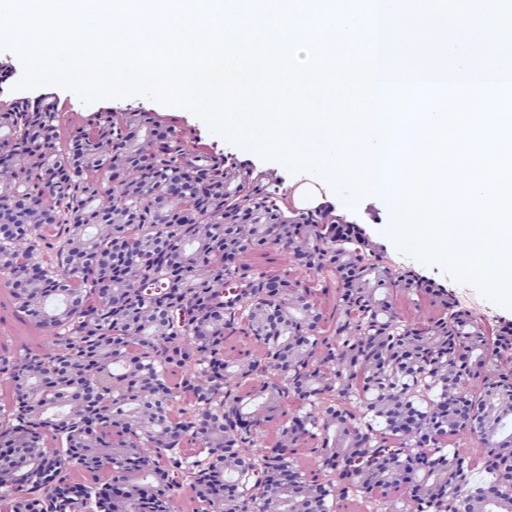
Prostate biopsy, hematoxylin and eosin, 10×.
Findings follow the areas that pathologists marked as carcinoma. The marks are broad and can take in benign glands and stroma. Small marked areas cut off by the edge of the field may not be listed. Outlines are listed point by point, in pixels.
Diagnosis: prostatic adenocarcinoma
Gleason pattern 4: nearly all of the tissue
Pattern 4:
0,72 0,511 511,511 488,398 382,240 183,113 7,95